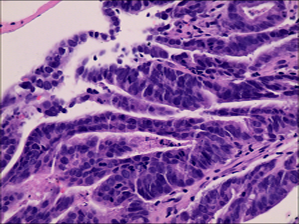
Endoscopic biopsy of the large bowel, hematoxylin and eosin.
The findings are those of adenocarcinoma.